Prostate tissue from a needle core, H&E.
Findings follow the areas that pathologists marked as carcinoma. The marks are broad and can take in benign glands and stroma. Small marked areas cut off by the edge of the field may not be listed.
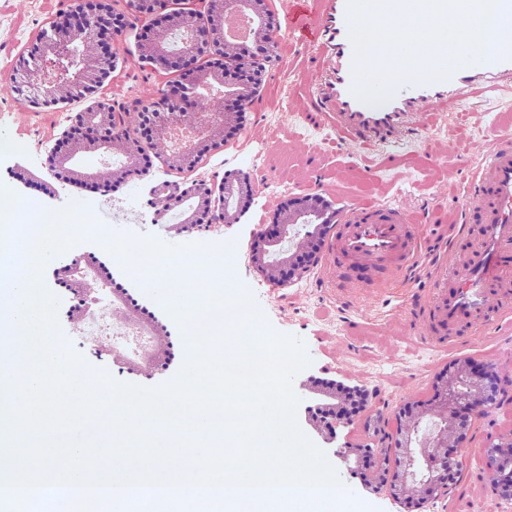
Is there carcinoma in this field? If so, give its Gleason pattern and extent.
Yes: prostatic adenocarcinoma, Gleason pattern 3.
Pattern 3 in about 40% of the tissue.